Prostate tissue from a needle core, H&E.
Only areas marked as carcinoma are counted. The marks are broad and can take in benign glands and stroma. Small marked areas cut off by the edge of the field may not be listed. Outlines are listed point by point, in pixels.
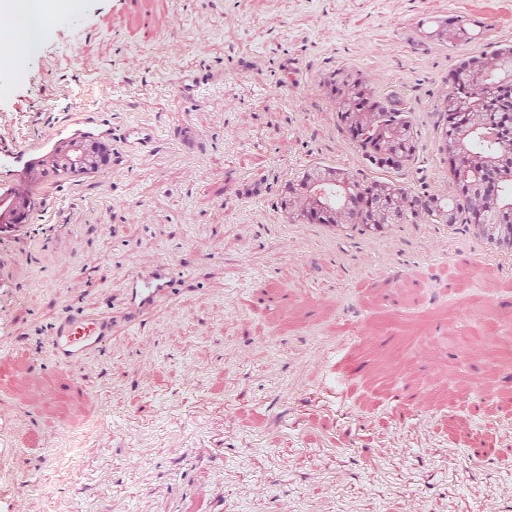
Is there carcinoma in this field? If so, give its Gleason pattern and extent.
Yes: adenocarcinoma, Gleason pattern 4.
Pattern 4 in about 15% of the tissue.
Pattern 4:
124,147 112,147 82,130 64,135 49,152 38,155 20,169 17,181 0,192 0,231 20,227 29,220 34,199 47,183 80,179 114,168 117,155 124,152
511,45 459,61 442,82 437,130 451,179 447,196 434,191 440,163 433,155 419,158 416,101 405,91 379,90 370,71 349,64 313,96 327,101 335,128 362,164 266,168 242,187 240,198 268,199 280,218 321,223 362,238 423,216 442,233 471,226 486,243 511,250 511,200 502,199 502,185 511,183